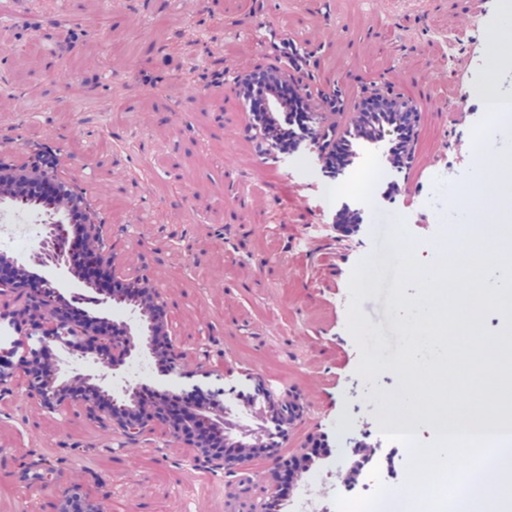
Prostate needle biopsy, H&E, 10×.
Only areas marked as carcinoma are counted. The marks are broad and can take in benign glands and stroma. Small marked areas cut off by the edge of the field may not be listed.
No carcinoma. Benign prostate.